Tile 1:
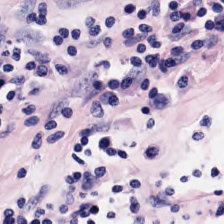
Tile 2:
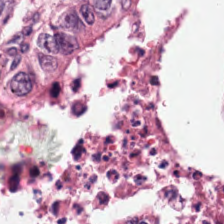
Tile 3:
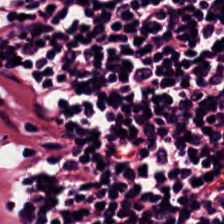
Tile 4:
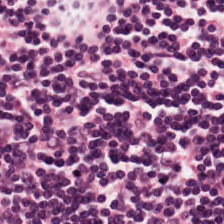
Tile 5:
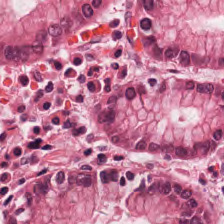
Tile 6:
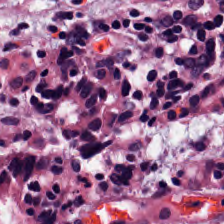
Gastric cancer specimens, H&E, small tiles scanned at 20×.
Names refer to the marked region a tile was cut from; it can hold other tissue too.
Tile 1: lymphocyte aggregate.
Tile 2: debris.
Tile 3: lymphocyte aggregate.
Tile 4: lymphocyte aggregate.
Tile 5: normal mucosa.
Tile 6: tumor epithelium.